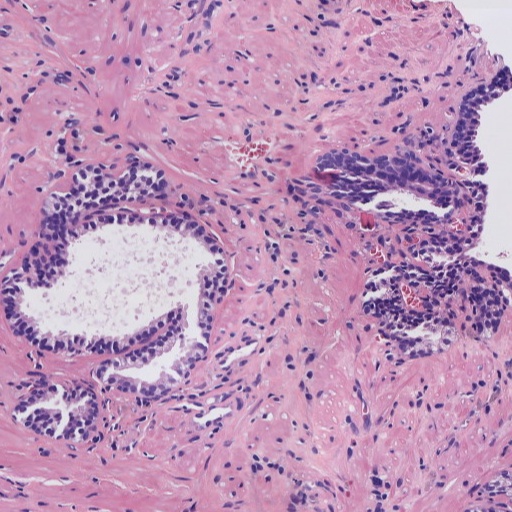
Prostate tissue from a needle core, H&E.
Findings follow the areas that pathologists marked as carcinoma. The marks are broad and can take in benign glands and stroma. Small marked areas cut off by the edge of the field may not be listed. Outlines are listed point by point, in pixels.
Benign prostatic tissue; no carcinoma.